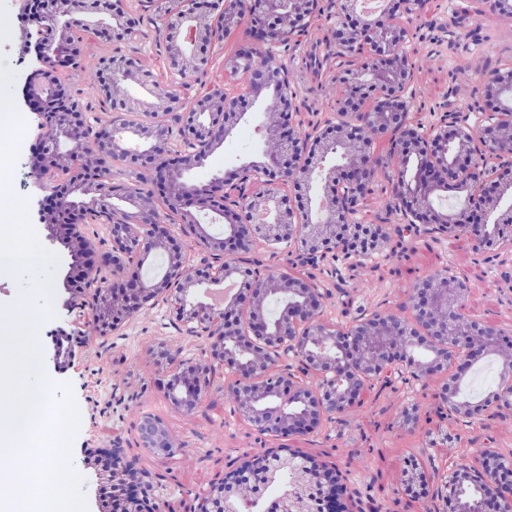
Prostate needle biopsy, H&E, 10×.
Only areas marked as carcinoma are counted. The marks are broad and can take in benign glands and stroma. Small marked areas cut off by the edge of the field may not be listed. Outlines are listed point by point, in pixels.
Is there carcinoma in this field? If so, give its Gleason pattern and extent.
Yes: prostatic adenocarcinoma, Gleason pattern 3.
Pattern 3 in about 85% of the tissue.
Pattern 3:
(27, 0) (40, 214) (73, 278) (58, 362) (175, 299) (139, 351) (162, 389) (139, 456) (180, 461) (211, 385) (269, 445) (372, 401) (409, 432) (386, 511) (511, 511) (511, 57) (486, 37) (511, 0)